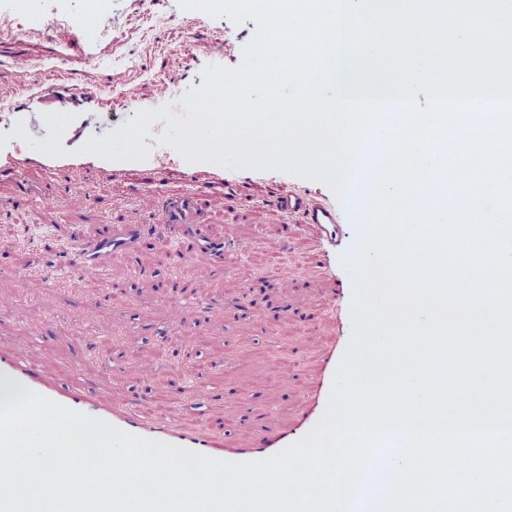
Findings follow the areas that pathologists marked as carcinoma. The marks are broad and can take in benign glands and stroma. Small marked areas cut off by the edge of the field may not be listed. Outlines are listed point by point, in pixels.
Prostate needle biopsy, H&E, 10×.
Benign prostatic tissue; no carcinoma.